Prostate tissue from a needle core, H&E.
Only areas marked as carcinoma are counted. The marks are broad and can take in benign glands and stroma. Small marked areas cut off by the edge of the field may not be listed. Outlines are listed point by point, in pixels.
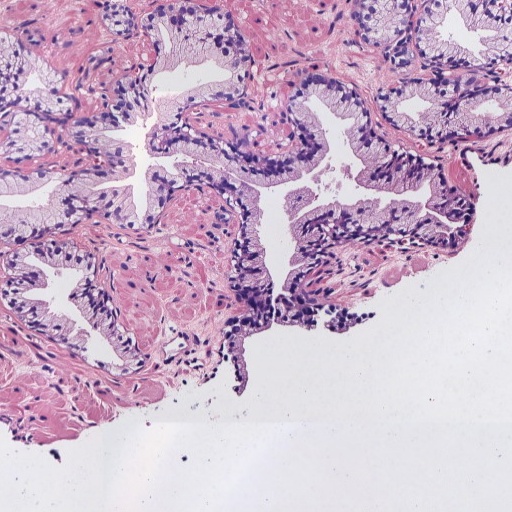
Benign prostatic tissue; no carcinoma.